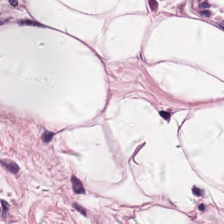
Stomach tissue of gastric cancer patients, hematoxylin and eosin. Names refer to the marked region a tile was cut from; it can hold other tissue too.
Adipose tissue.
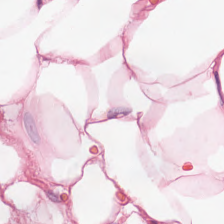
Adipose tissue.
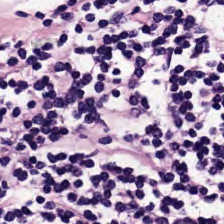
Lymphocyte aggregate.
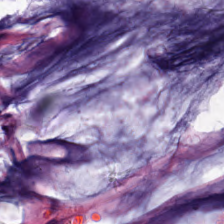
Mucus.